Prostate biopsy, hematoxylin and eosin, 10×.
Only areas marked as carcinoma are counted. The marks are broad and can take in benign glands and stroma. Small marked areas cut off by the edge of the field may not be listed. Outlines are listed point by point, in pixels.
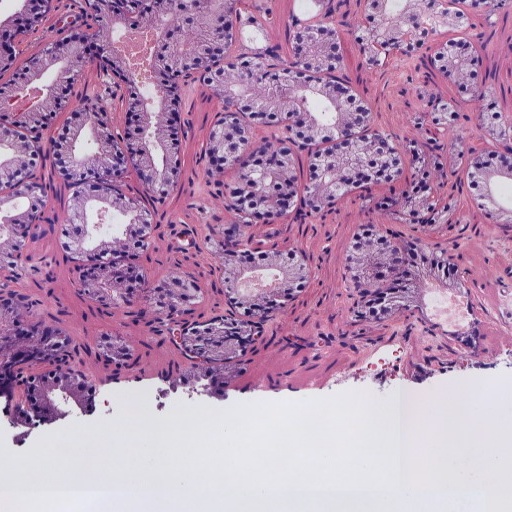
Diagnosis: prostatic adenocarcinoma
Gleason pattern 4: about 85% of the tissue
Pattern 4:
0,13 0,400 30,435 90,410 89,356 239,376 324,290 343,332 405,313 482,348 476,239 511,233 511,0; excluding 102,262 103,263 92,275 80,283 76,291 76,299 79,305 93,311 97,311 101,314 101,317 118,317 118,314 122,312 129,313 130,315 126,321 114,328 103,328 90,338 86,352 82,344 77,343 73,337 69,335 59,313 58,306 56,305 56,295 61,287 60,286 64,283 66,278 68,278 70,272 85,272; excluding 204,63 202,68 196,73 196,96 211,116 207,121 207,134 209,135 210,147 192,177 186,207 188,226 196,239 196,245 193,247 187,261 178,267 173,267 164,276 157,278 148,278 144,272 142,263 131,257 110,259 106,263 103,263 102,261 107,256 112,256 116,252 130,252 134,248 141,248 157,239 166,218 166,211 172,206 175,199 183,193 185,187 185,168 183,165 185,146 183,143 183,123 180,121 180,77 187,71 189,72